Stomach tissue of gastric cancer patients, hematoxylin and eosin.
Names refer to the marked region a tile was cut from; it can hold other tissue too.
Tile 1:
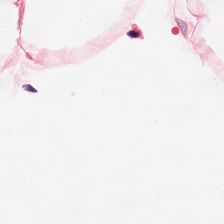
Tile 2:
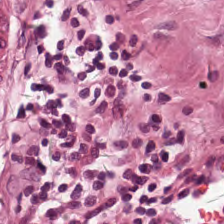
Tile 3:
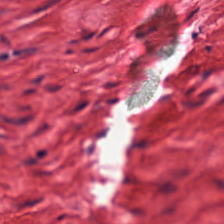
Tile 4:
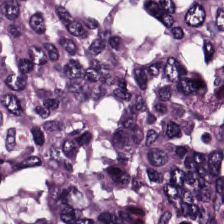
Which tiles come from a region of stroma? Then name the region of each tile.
None of them.
Tile 1: adipose tissue.
Tile 2: lymphocyte aggregate.
Tile 3: smooth muscle.
Tile 4: tumor epithelium.